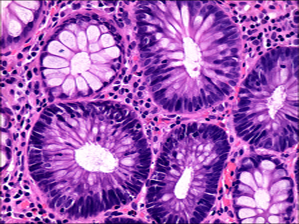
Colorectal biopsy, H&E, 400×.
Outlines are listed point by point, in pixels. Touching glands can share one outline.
Glands:
(41, 0) (2, 0) (0, 2) (0, 46) (11, 42) (17, 35) (27, 34) (32, 21) (38, 16)
(121, 102) (45, 106) (34, 125) (30, 174) (65, 212) (97, 213) (127, 203) (144, 183) (151, 152) (140, 118)
(109, 23) (96, 15) (66, 20) (48, 40) (40, 56) (40, 70) (50, 88) (49, 101) (88, 94) (111, 82) (120, 63) (115, 45) (120, 36)
(137, 0) (138, 50) (164, 108) (182, 104) (198, 109) (231, 92) (239, 68) (234, 59) (237, 33) (213, 0)
(220, 127) (187, 124) (174, 128) (163, 143) (145, 197) (147, 216) (155, 223) (199, 223) (209, 212) (229, 150)
(244, 157) (236, 168) (236, 180) (231, 189) (239, 223) (288, 223) (293, 208) (293, 184) (277, 159)
(268, 49) (241, 83) (234, 128) (243, 140) (282, 152) (298, 142) (298, 48)
Impression: low-grade dysplasia (intraepithelial neoplasia).